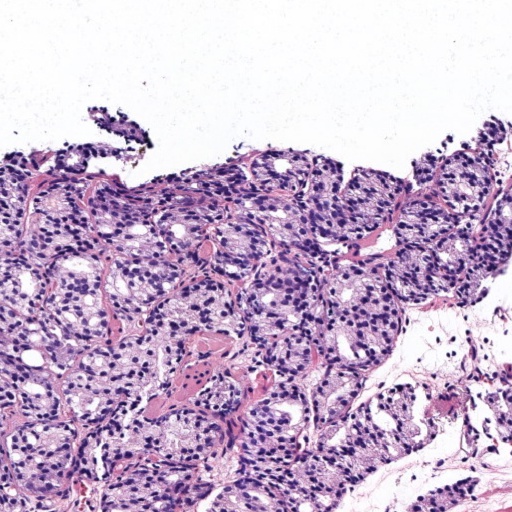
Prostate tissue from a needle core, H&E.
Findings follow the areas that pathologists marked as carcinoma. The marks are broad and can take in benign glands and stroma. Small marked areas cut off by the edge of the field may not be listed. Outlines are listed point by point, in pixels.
Adenocarcinoma of the prostate, Gleason pattern 4 in about 85% of the tissue.
No cribriform glands.
Pattern 4:
505,137 393,174 257,153 129,181 147,156 0,151 0,511 332,511 418,451 408,385 346,418 411,325 508,272